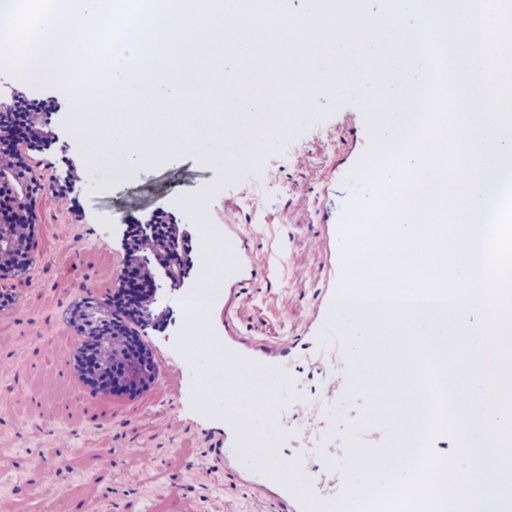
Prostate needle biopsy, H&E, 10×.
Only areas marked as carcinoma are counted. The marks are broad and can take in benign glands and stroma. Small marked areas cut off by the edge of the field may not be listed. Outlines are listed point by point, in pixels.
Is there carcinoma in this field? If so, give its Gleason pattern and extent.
Yes: adenocarcinoma of the prostate, Gleason pattern 4.
Pattern 4 in about 10% of the tissue.
Pattern 4:
14,90 0,108 0,266 8,282 25,277 33,265 41,224 41,186 26,148 53,146 56,138 48,122 60,106 54,101 32,103